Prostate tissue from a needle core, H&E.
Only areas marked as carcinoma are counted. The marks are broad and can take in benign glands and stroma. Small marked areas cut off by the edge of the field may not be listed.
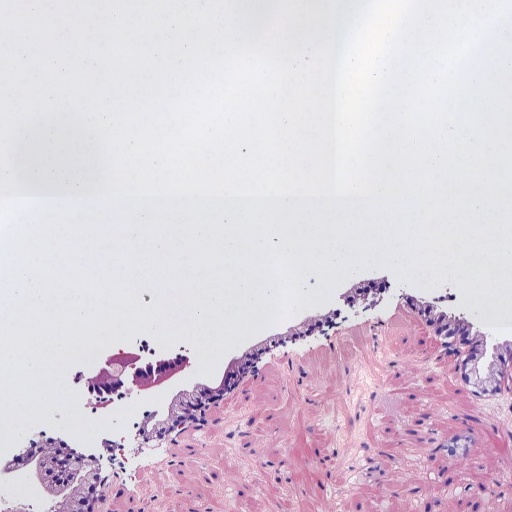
Benign prostatic tissue; no carcinoma.